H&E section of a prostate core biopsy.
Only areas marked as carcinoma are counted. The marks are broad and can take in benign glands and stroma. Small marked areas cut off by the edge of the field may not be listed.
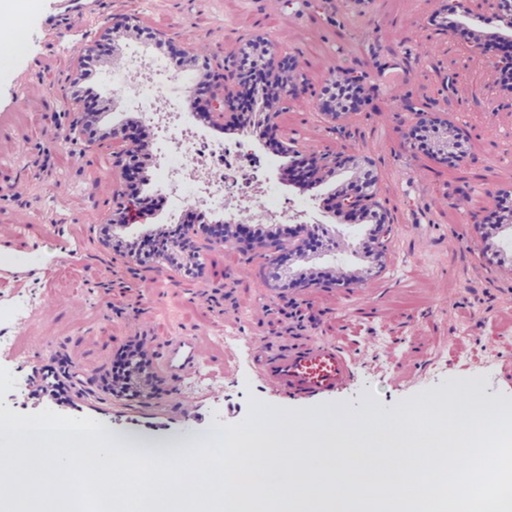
Benign prostatic tissue; no carcinoma.